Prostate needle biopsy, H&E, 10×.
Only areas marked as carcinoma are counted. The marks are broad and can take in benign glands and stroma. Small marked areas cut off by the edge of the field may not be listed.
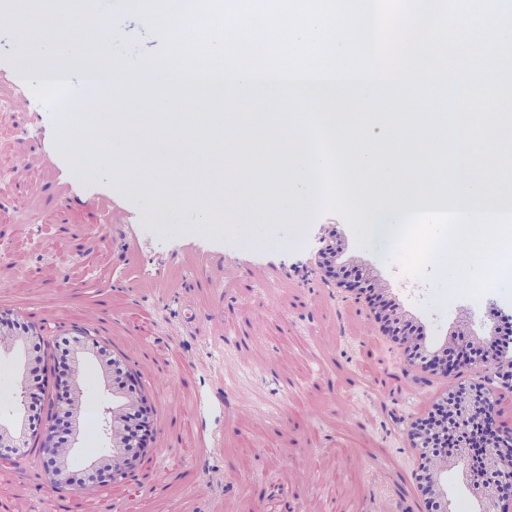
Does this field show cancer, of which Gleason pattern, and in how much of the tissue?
Benign prostatic tissue; no carcinoma.